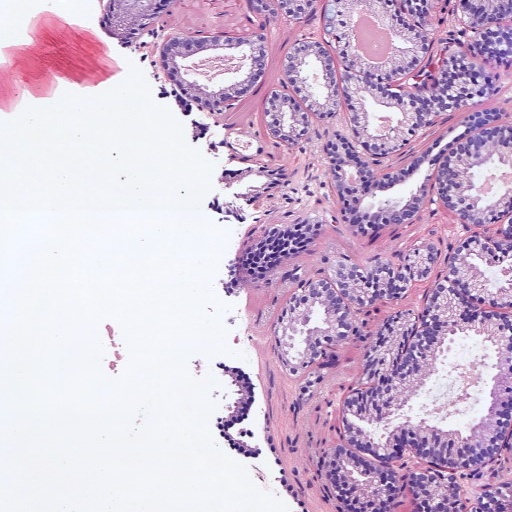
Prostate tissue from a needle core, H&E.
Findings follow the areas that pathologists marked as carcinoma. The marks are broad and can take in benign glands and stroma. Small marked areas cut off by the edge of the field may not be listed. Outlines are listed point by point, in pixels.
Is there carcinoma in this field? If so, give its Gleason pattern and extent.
Yes: adenocarcinoma, Gleason pattern 3.
Pattern 3 in nearly all of the tissue.
Pattern 3:
50,8 224,157 204,206 239,225 217,282 254,356 213,364 226,447 294,511 511,511 511,0